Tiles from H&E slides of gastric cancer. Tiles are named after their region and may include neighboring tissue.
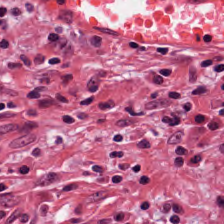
Tissue type: stroma.
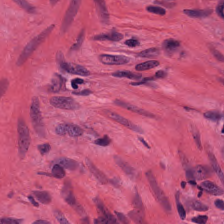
Tissue type: muscle.
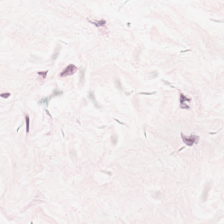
Tissue type: mucus.
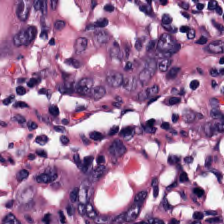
Tissue type: tumor epithelium.